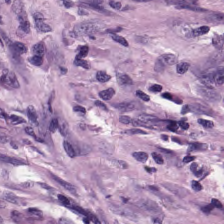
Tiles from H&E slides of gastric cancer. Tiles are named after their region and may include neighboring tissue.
Stroma.
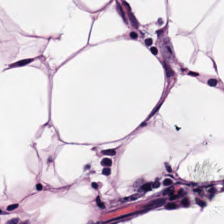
Adipose tissue.
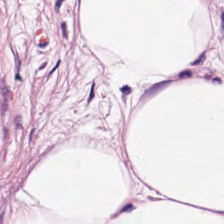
Adipose tissue.
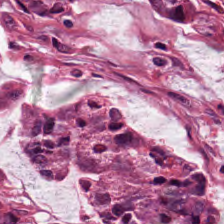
Tumor epithelium.
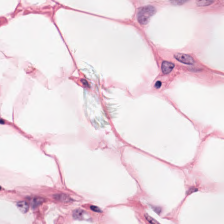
Adipose tissue.
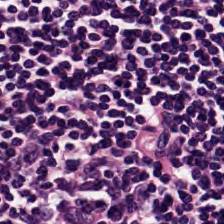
Lymphocyte aggregate.